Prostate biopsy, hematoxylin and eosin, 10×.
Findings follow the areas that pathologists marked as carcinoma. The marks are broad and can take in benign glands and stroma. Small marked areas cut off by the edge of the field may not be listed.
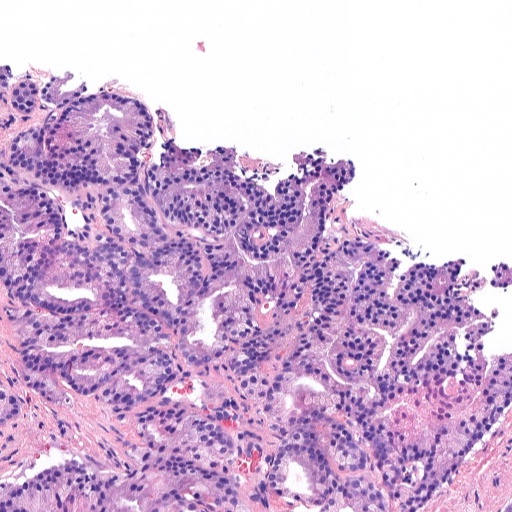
Adenocarcinoma of the prostate, Gleason pattern 4 in about 90% of the tissue.